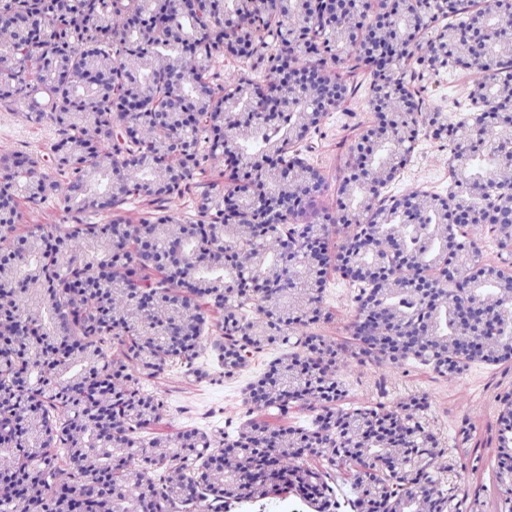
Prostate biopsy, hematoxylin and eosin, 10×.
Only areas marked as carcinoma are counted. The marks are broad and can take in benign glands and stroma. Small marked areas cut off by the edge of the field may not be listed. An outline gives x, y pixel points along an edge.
Adenocarcinoma, Gleason pattern 4 in nearly all of the tissue.
Pattern 4:
0,210 0,511 511,511 511,0 230,0 174,134
0,152 99,107 127,45 175,0 0,0